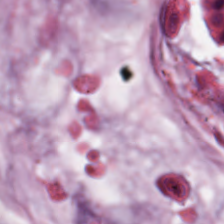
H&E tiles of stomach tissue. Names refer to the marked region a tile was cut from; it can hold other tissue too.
Tissue type: mucin.